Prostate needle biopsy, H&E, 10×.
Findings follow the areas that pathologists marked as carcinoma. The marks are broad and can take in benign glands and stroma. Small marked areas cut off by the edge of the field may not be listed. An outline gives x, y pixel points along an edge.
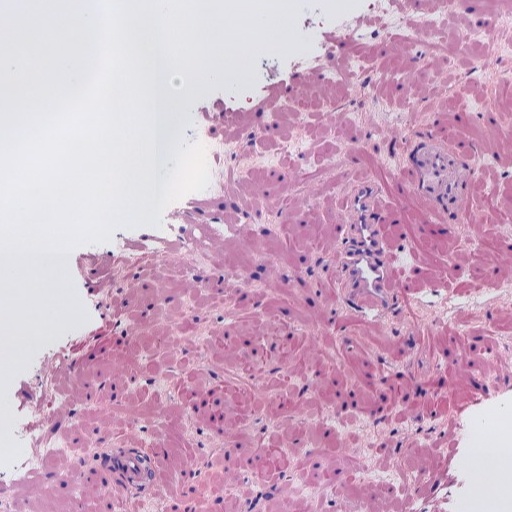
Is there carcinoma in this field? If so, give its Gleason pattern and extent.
Benign prostatic tissue; no carcinoma.